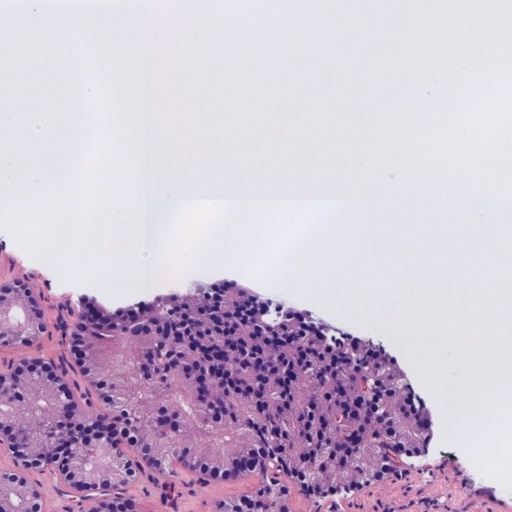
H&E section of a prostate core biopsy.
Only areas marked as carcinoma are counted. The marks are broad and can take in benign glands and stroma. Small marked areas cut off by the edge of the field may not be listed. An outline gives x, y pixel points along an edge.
Adenocarcinoma, Gleason pattern 4 in about 80% of the tissue.
Cribriform glands are present.
Pattern 4:
0,255 0,511 212,511 206,493 158,487 97,447 97,422 42,336 42,289
80,300 71,366 152,474 166,478 176,464 227,482 267,460 324,501 376,485 397,453 425,451 418,403 394,362 353,341 331,347 299,322 264,322 263,301 247,287 219,285 120,316